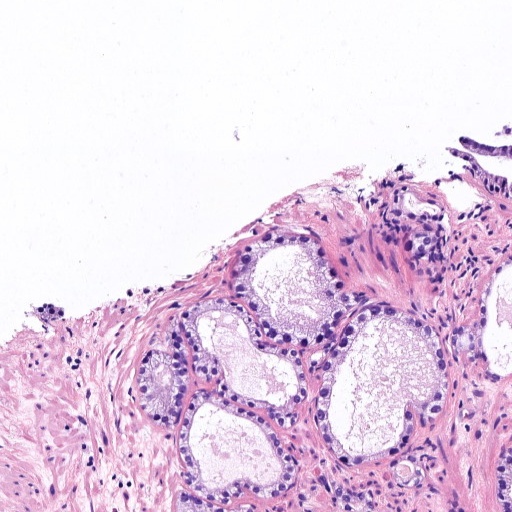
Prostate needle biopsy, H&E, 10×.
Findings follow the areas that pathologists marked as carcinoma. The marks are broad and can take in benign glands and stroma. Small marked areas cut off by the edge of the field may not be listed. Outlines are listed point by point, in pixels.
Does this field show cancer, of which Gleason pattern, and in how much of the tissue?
Yes: adenocarcinoma of the prostate, Gleason pattern 3.
Pattern 3 in about 45% of the tissue.
Pattern 3:
431,320 345,289 326,248 298,226 248,236 227,256 222,297 178,313 162,348 144,349 127,375 149,436 168,435 184,484 166,511 231,511 240,498 287,495 300,474 286,433 308,402 319,444 341,467 402,455 452,402
511,254 496,261 489,270 476,304 475,345 477,359 488,380 493,384 503,384 511,379 511,369 493,368 493,362 486,347 486,333 489,328 508,328 511,331 511,296 496,293 498,277 504,271 511,271